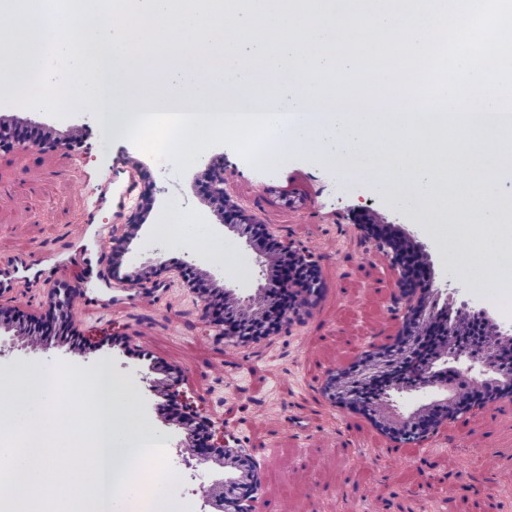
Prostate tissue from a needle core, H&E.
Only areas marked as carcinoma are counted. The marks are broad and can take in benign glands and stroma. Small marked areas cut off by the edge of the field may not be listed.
Benign prostatic tissue; no carcinoma.